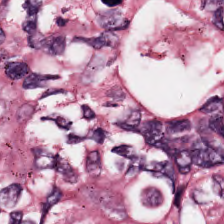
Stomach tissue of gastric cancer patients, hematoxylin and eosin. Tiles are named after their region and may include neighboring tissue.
Region of tumor epithelium.
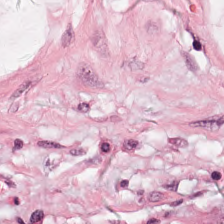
Region of stroma.
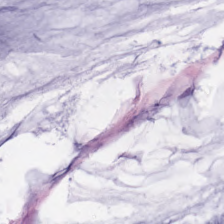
Region of mucus.
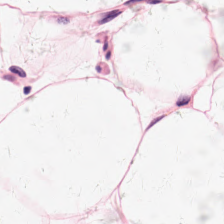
Region of adipose tissue.
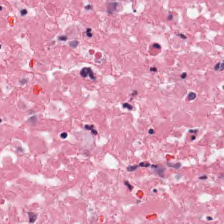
Region of debris.
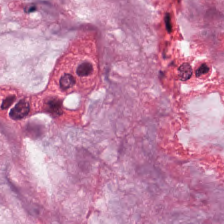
Region of mucus.
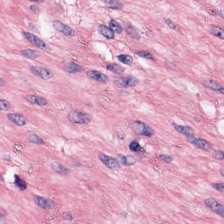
Region of muscle.
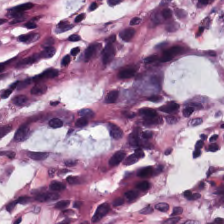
Region of tumor epithelium.